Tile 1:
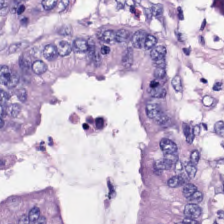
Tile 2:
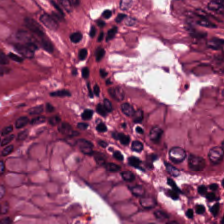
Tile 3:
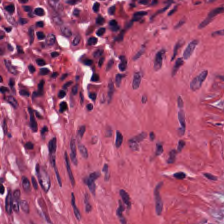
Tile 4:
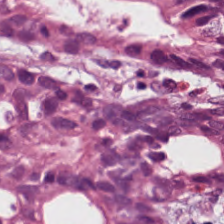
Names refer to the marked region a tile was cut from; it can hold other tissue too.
H&E tiles of stomach tissue.
Tile 1: tumor epithelium.
Tile 2: normal gastric mucosa.
Tile 3: smooth muscle.
Tile 4: tumor epithelium.